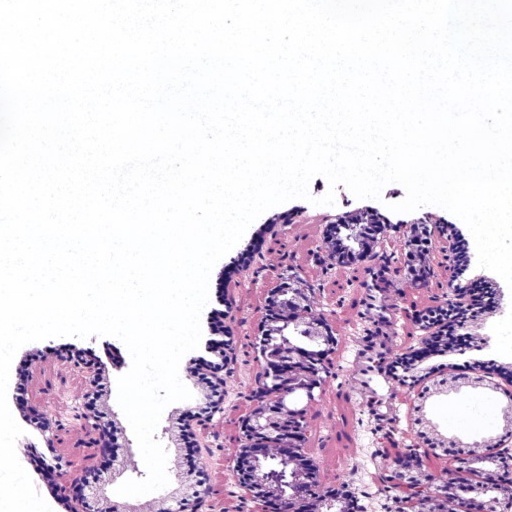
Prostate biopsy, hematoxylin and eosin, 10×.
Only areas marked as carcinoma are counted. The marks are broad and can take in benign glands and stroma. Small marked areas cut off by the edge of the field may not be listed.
Prostatic adenocarcinoma, Gleason pattern 4 in about 15% and pattern 3 in about 15% of the tissue.
There is a cribriform component.